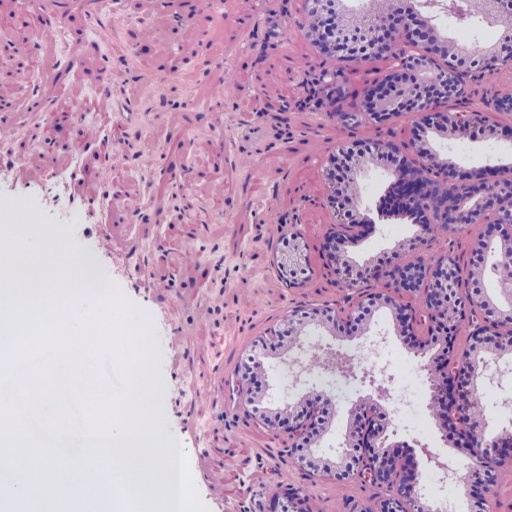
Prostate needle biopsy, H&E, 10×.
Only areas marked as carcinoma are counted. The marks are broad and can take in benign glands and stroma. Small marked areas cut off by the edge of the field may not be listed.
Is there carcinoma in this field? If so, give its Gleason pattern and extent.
No carcinoma. Benign prostate.